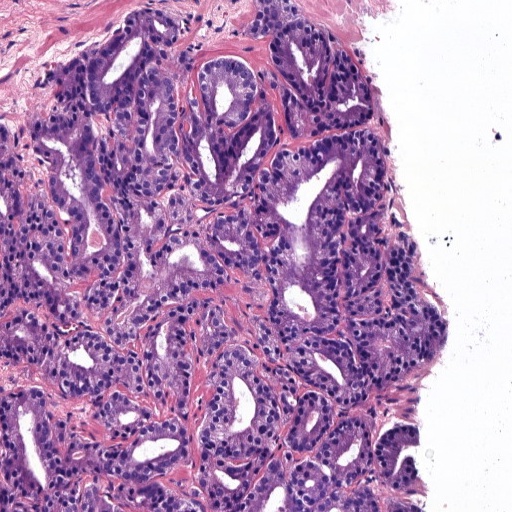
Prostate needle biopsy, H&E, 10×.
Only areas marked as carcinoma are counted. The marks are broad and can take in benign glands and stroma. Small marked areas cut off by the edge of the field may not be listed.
Diagnosis: prostatic adenocarcinoma
Gleason pattern 4: about 55% of the tissue
Gleason pattern 3: about 10% of the tissue
Cribriform pattern: absent.